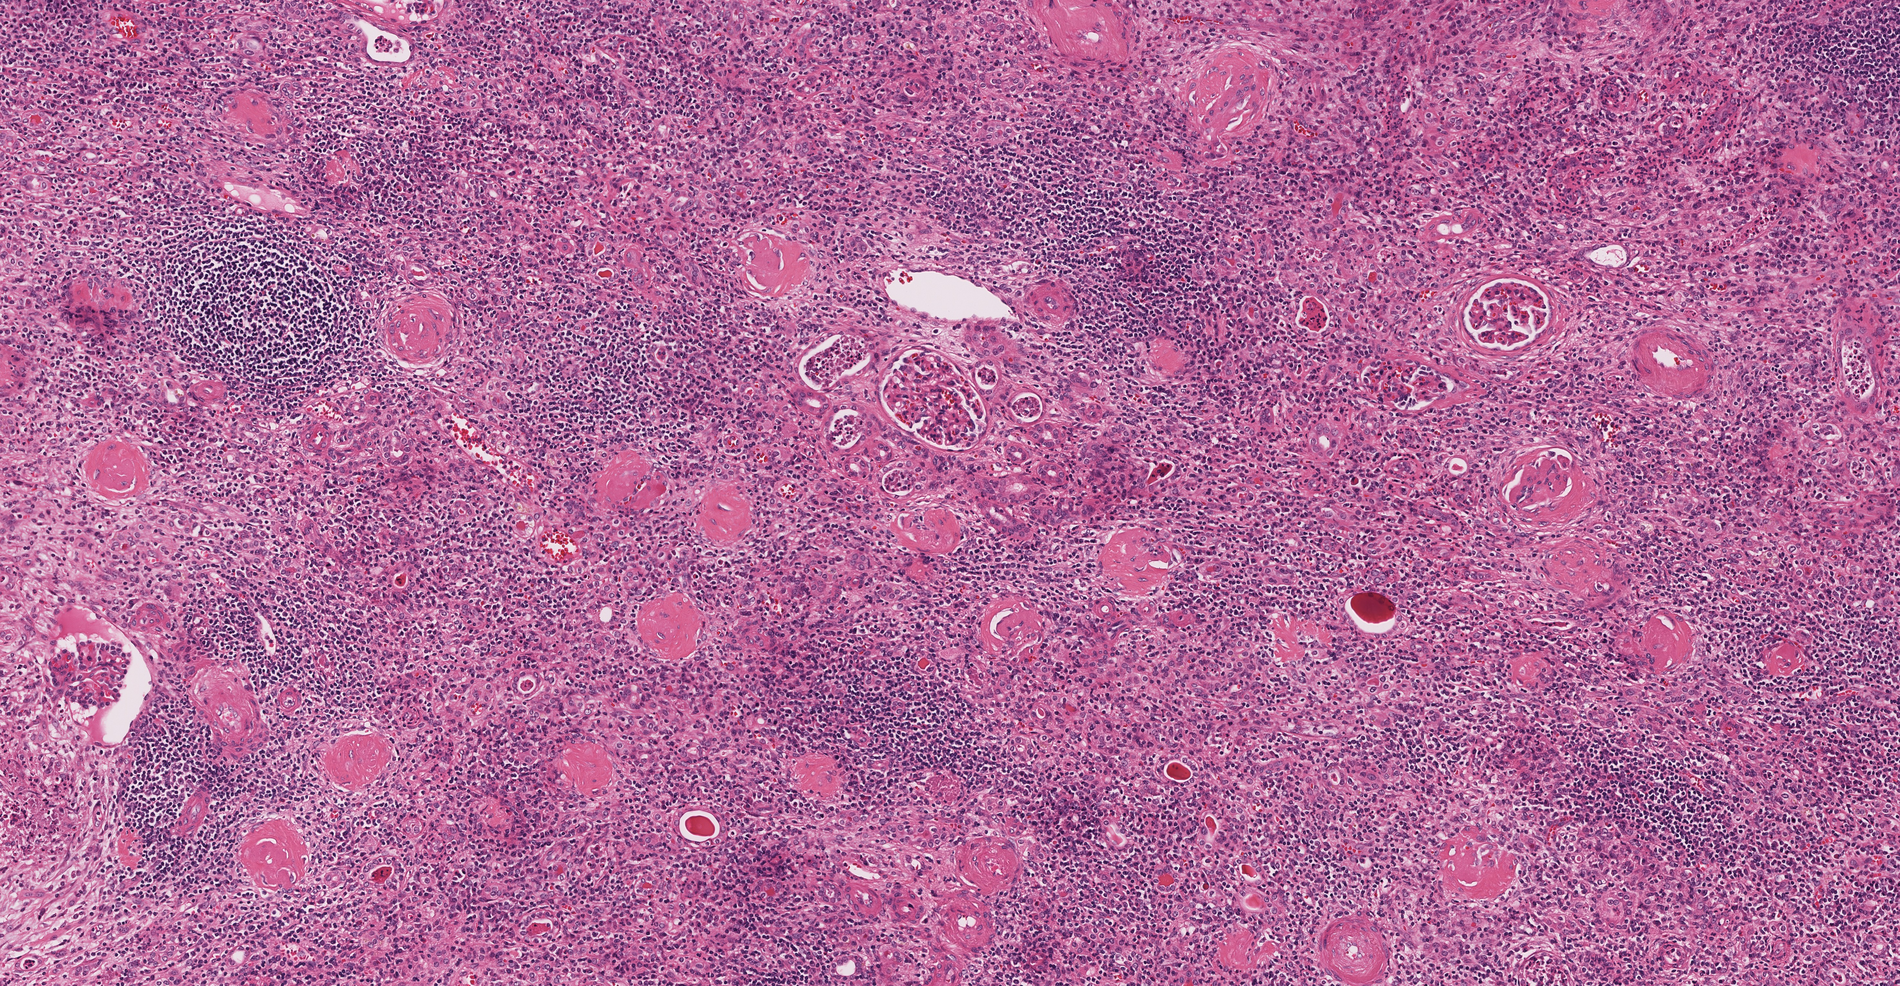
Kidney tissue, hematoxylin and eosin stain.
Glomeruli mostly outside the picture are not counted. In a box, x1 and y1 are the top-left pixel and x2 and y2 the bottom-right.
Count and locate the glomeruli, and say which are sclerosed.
29 glomeruli: 4 normal and 25 sclerosed, so 86% are sclerosed.
Sclerosed:
- x1=83 y1=436 x2=152 y2=511
- x1=191 y1=665 x2=260 y2=752
- x1=240 y1=814 x2=311 y2=896
- x1=324 y1=727 x2=396 y2=796
- x1=376 y1=290 x2=458 y2=376
- x1=558 y1=742 x2=619 y2=804
- x1=590 y1=451 x2=671 y2=520
- x1=633 y1=597 x2=705 y2=665
- x1=695 y1=485 x2=758 y2=549
- x1=731 y1=230 x2=811 y2=307
- x1=793 y1=754 x2=844 y2=800
- x1=893 y1=505 x2=964 y2=559
- x1=934 y1=897 x2=1000 y2=958
- x1=953 y1=832 x2=1025 y2=896
- x1=976 y1=594 x2=1052 y2=657
- x1=1029 y1=0 x2=1135 y2=71 (cut by the edge)
- x1=1096 y1=519 x2=1183 y2=597
- x1=1185 y1=44 x2=1277 y2=147
- x1=1218 y1=932 x2=1274 y2=972
- x1=1322 y1=915 x2=1391 y2=985
- x1=1436 y1=823 x2=1524 y2=906
- x1=1499 y1=442 x2=1594 y2=528
- x1=1540 y1=541 x2=1626 y2=606
- x1=1643 y1=611 x2=1697 y2=677
- x1=1762 y1=642 x2=1810 y2=679
Normal:
- x1=45 y1=597 x2=155 y2=753
- x1=882 y1=344 x2=993 y2=454
- x1=1367 y1=355 x2=1480 y2=417
- x1=1459 y1=273 x2=1560 y2=360